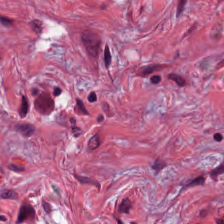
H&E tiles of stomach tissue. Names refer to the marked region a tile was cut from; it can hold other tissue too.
Stroma.
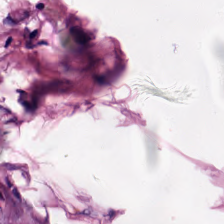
Mucus.
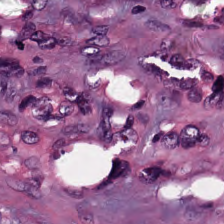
Tumor epithelium.
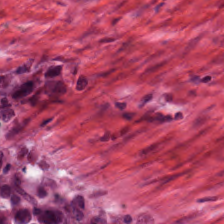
Muscle.
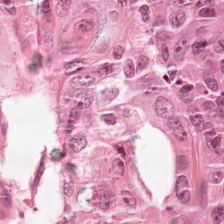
Tumor epithelium.
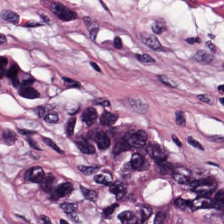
Tumor epithelium.